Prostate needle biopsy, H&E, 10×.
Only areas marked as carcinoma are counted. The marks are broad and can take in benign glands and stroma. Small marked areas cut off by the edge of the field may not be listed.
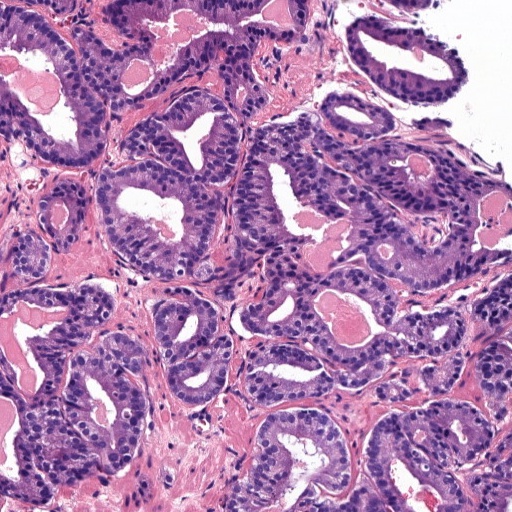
Adenocarcinoma, Gleason pattern 4 in about 30% and pattern 3 in about 15% of the tissue.